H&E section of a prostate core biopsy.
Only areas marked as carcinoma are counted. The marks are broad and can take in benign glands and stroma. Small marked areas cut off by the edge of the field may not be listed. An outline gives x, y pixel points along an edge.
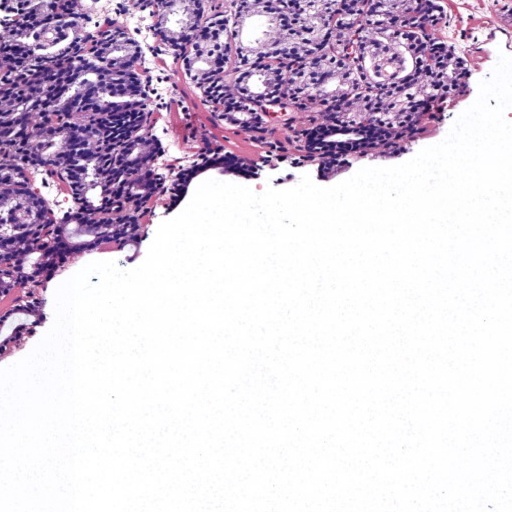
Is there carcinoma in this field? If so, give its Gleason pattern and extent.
Yes: adenocarcinoma, Gleason pattern 4.
Pattern 4 in about 75% of the tissue.
No cribriform glands.
Pattern 4:
0,357 47,323 42,293 62,265 139,232 135,215 159,188 158,115 139,77 146,59 136,27 168,45 209,126 262,127 268,109 308,107 372,137 408,135 469,78 468,52 425,37 427,0 1,0 2,13 18,15 0,39 10,61 0,74 0,157 54,169 75,207 97,216 68,212 55,222 26,171 0,163 0,263 11,265 0,269